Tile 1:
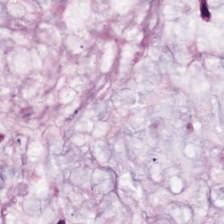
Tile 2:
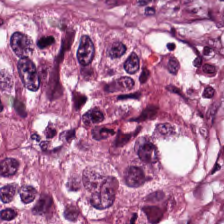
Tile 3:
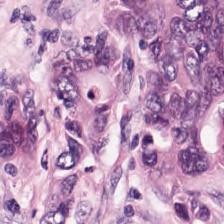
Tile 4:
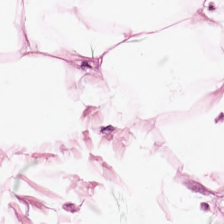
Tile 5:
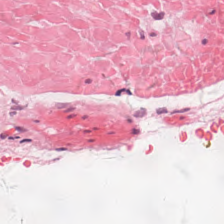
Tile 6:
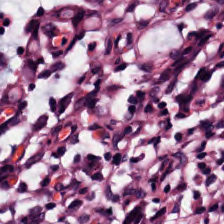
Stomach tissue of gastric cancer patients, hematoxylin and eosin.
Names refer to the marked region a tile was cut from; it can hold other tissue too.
Tile 1: mucin.
Tile 2: tumor epithelium.
Tile 3: tumor epithelium.
Tile 4: adipose tissue.
Tile 5: smooth muscle.
Tile 6: stroma.